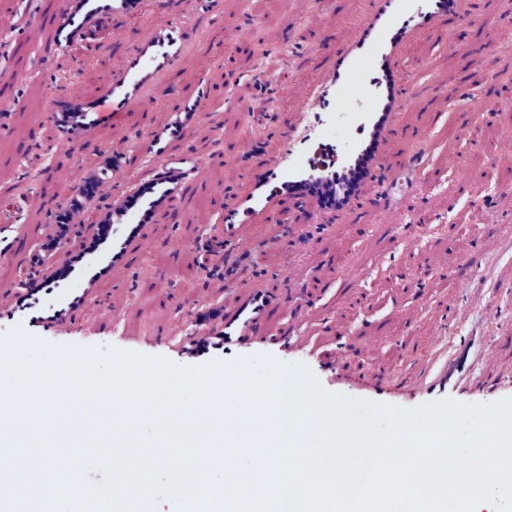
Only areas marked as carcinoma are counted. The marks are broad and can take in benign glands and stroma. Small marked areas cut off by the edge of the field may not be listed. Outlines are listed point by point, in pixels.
Prostate needle biopsy, H&E, 10×.
No carcinoma. Benign prostate.